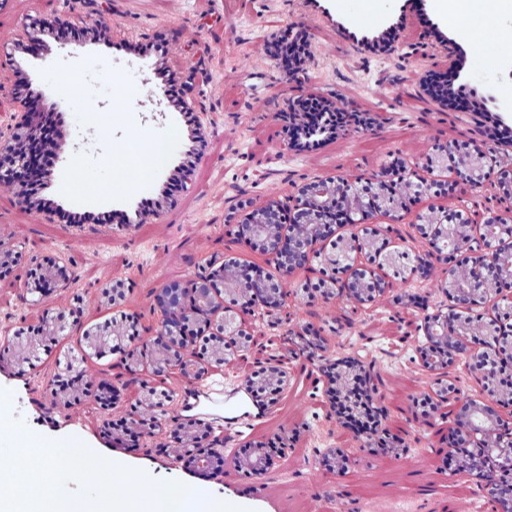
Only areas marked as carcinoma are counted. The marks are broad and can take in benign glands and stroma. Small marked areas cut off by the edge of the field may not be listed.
Prostate tissue from a needle core, H&E.
Diagnosis: adenocarcinoma
Gleason pattern 4: about 55% of the tissue
No cribriform glands.